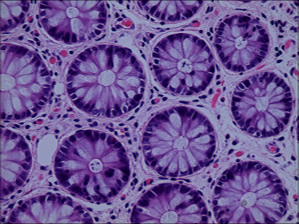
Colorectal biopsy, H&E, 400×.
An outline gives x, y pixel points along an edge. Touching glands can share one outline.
Glands:
0,0 0,29 14,27 24,20 28,7 28,0
0,44 0,117 25,118 30,110 39,110 51,88 47,69 26,48
0,129 0,197 15,190 26,180 31,165 30,151 24,139
8,223 92,223 80,206 73,207 69,197 58,195 33,197 14,209
39,5 43,27 57,40 80,42 99,33 105,23 102,0 41,0
78,130 55,156 58,183 86,199 106,200 127,180 128,159 124,148 105,132
96,45 72,61 67,90 78,108 113,117 137,105 144,76 128,48
131,212 131,223 206,223 207,210 199,194 182,184 163,183 143,194
142,0 145,8 152,15 159,16 163,21 173,21 192,15 198,9 202,1
172,107 148,123 142,137 146,163 160,174 185,175 212,160 215,138 204,115 188,107
161,39 153,49 154,72 159,82 182,94 204,89 213,72 213,59 206,43 184,33
280,179 259,162 232,166 223,172 214,190 214,215 220,223 275,223 285,213
234,15 220,24 215,45 225,67 242,71 253,67 264,57 268,38 257,19
270,72 256,74 241,82 231,100 232,112 241,128 257,137 279,132 291,110 288,86
The tissue shows bland colorectal crypts without dysplasia.